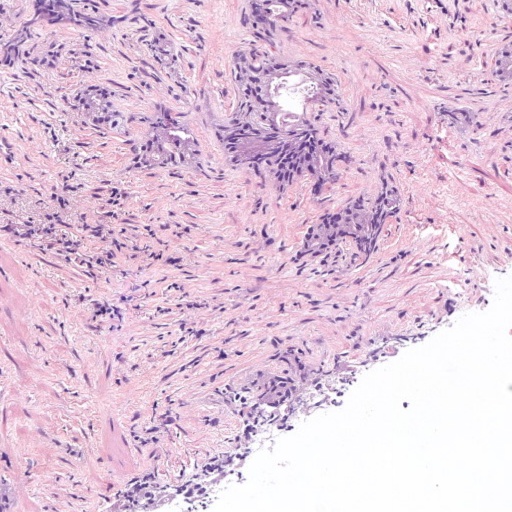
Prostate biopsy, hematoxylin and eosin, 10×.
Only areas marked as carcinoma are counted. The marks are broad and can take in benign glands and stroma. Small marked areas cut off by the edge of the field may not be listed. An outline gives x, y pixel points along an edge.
Prostatic adenocarcinoma, Gleason pattern 4 in about 55% of the tissue.
No cribriform glands.
Pattern 4:
(0, 0) (3, 93) (252, 283) (437, 296) (511, 266) (511, 0) (412, 0) (358, 61) (271, 43) (306, 0)